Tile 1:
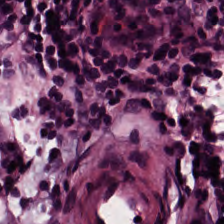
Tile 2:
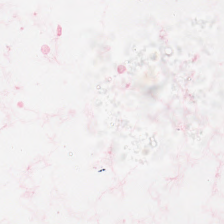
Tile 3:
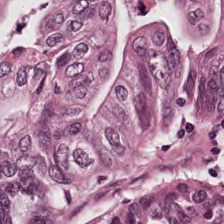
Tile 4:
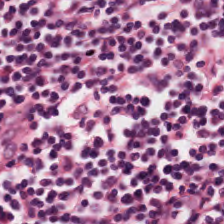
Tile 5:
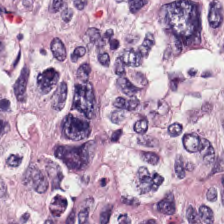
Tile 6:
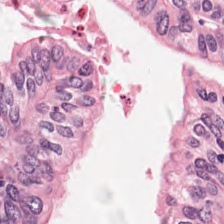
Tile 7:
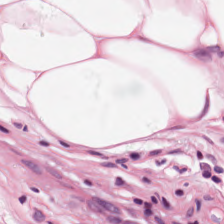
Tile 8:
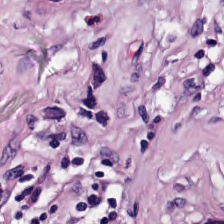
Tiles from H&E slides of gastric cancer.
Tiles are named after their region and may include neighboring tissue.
Tile 1: lymphocyte aggregate.
Tile 2: mucus.
Tile 3: tumor epithelium.
Tile 4: lymphocyte aggregate.
Tile 5: tumor epithelium.
Tile 6: tumor epithelium.
Tile 7: adipose tissue.
Tile 8: stroma.